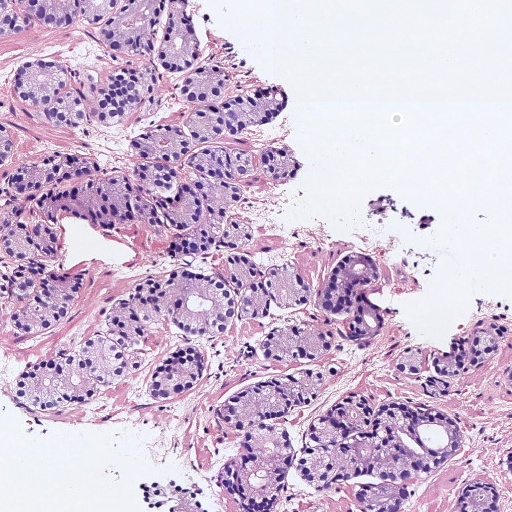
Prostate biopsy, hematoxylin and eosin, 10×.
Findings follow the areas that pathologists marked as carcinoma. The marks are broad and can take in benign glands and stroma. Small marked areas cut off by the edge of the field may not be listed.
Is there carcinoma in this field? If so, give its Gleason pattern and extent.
Yes: adenocarcinoma, Gleason pattern 3.
Pattern 3 in about 15% of the tissue.